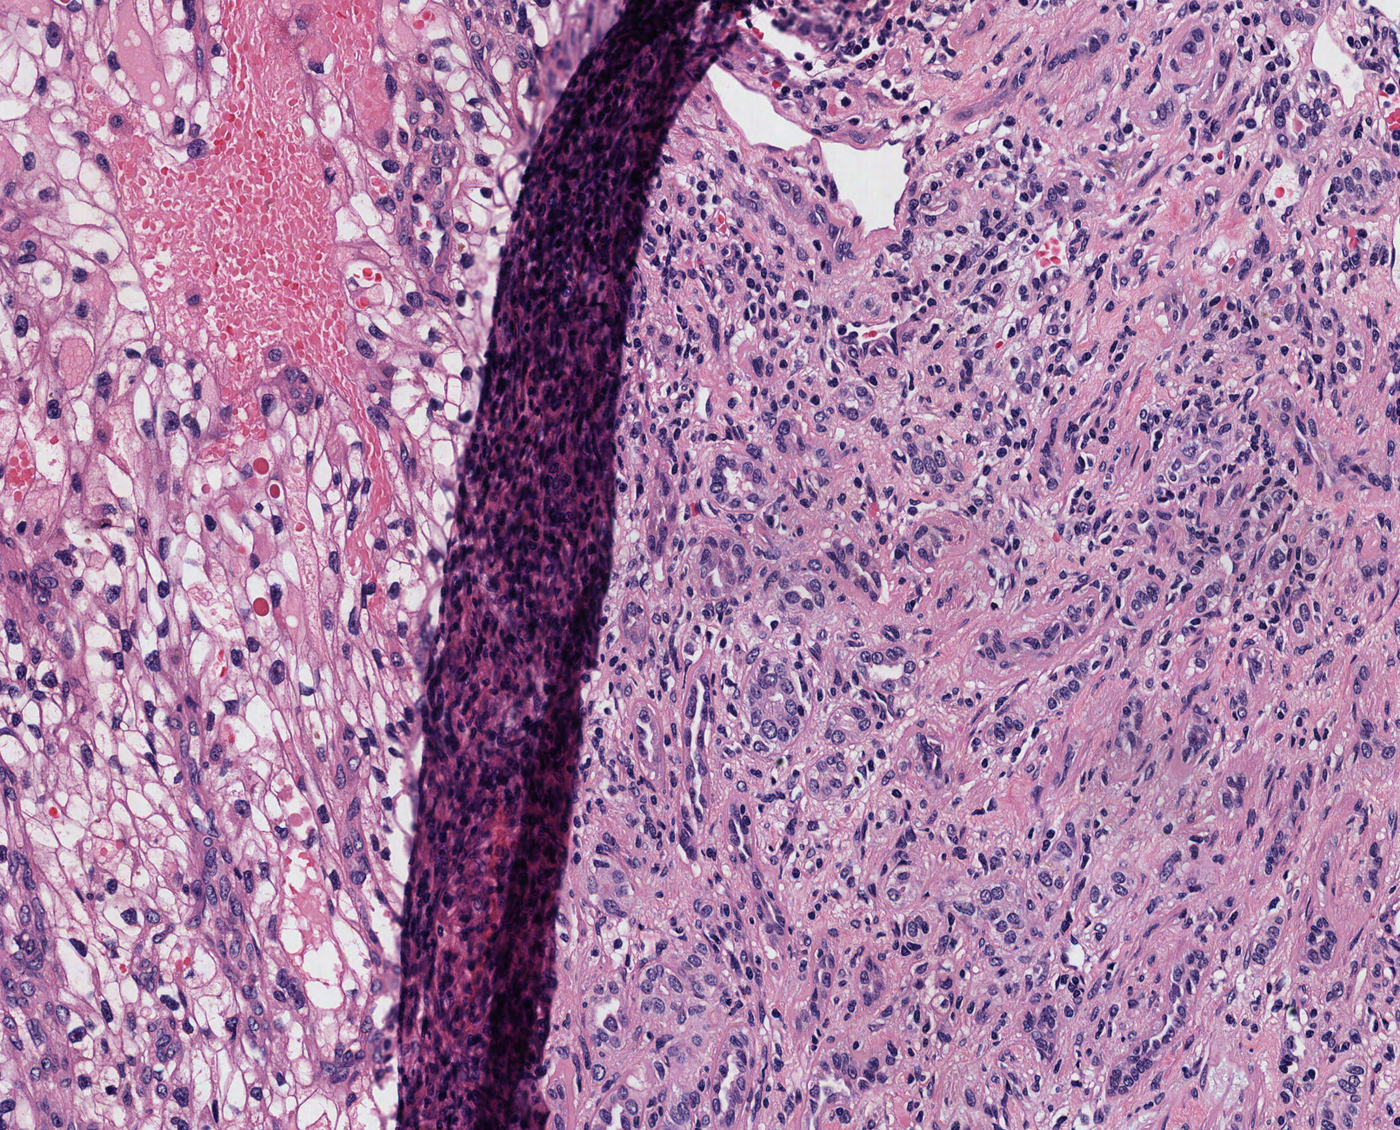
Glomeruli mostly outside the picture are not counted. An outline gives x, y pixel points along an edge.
Kidney section, hematoxylin and eosin.
No glomeruli in this field.